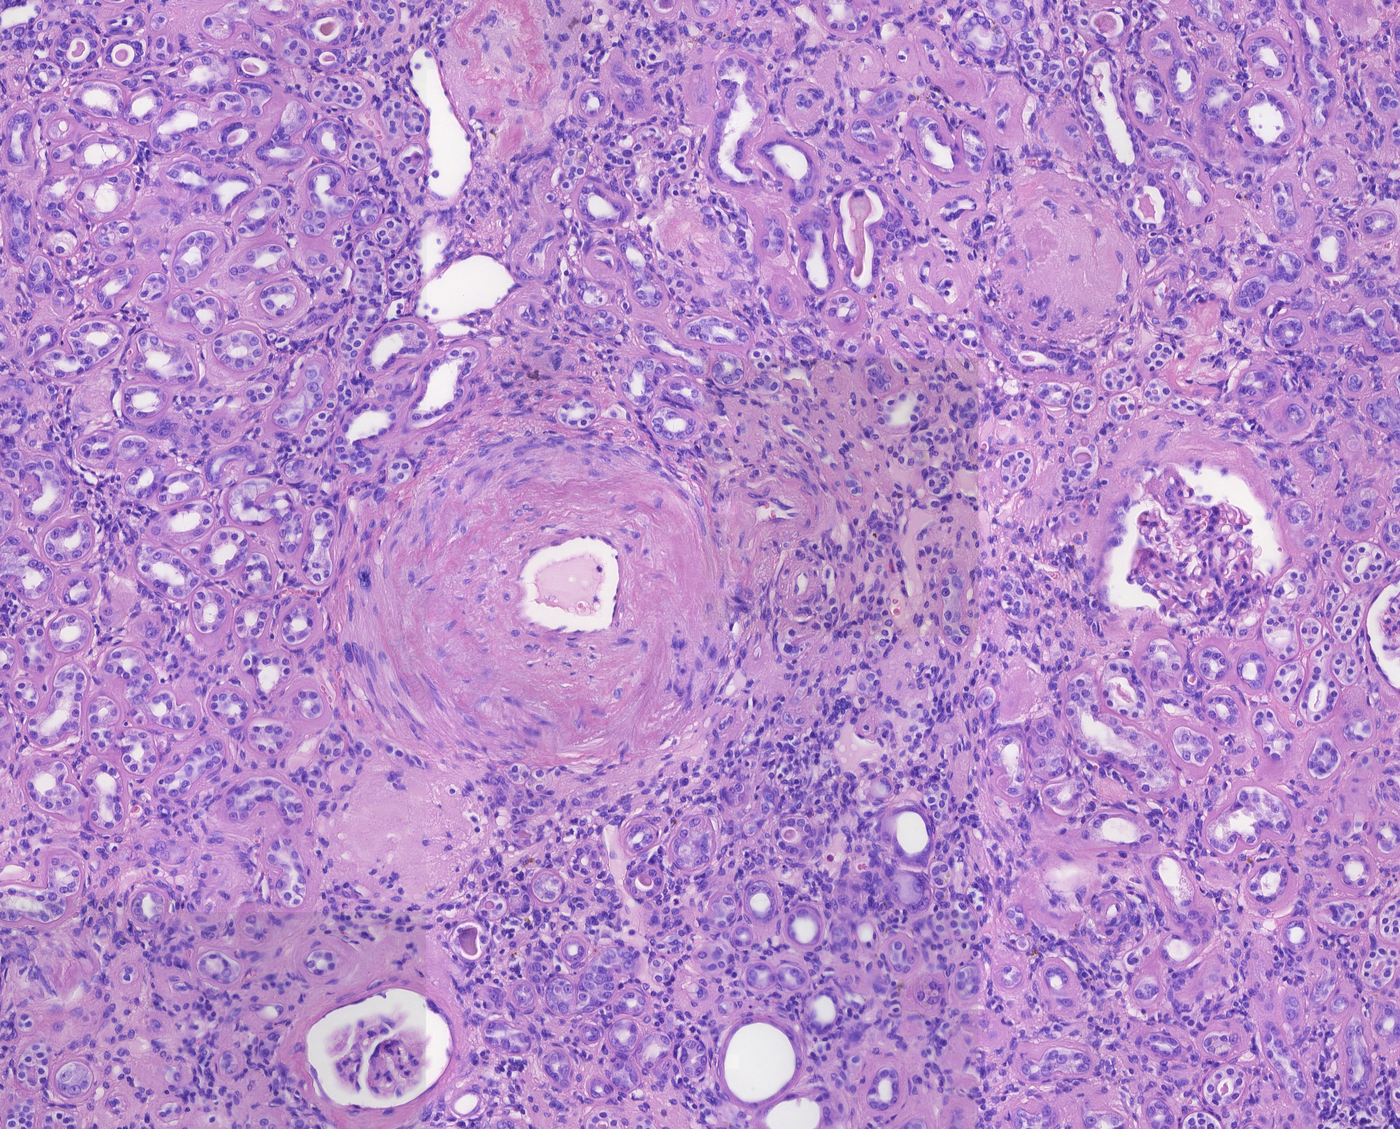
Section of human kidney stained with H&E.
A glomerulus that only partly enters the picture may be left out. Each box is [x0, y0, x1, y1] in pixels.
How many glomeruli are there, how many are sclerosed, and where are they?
3 glomeruli: 2 non-sclerosed and 1 sclerotic.
Non-sclerosed:
- [267, 957, 467, 1128] (cut by the edge)
- [1091, 412, 1294, 644]
Sclerotic:
- [982, 171, 1133, 345]